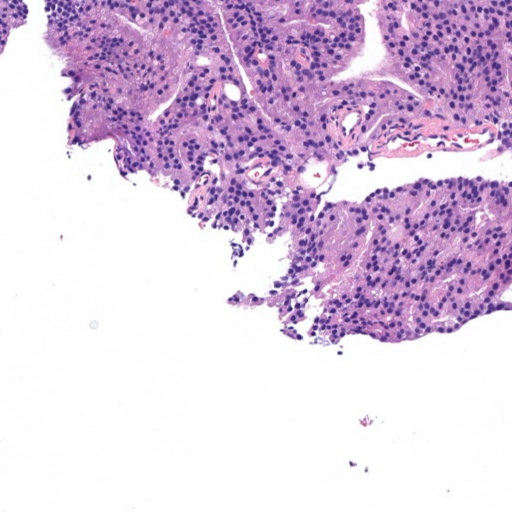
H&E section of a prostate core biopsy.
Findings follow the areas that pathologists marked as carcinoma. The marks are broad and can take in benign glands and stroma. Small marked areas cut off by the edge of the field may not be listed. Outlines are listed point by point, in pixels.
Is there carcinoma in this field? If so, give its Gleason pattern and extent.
Yes: prostatic adenocarcinoma, Gleason pattern 4.
Pattern 4 in nearly all of the tissue.
Pattern 4:
(47, 7) (47, 27) (71, 62) (67, 150) (113, 146) (137, 176) (245, 249) (276, 240) (292, 183) (307, 181) (315, 162) (341, 168) (483, 144) (511, 151) (511, 0)
(511, 182) (428, 178) (322, 207) (307, 279) (319, 297) (311, 341) (358, 332) (416, 343) (511, 309)